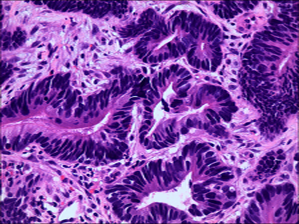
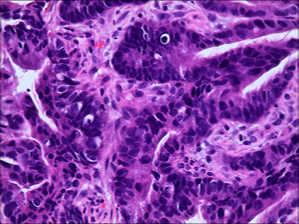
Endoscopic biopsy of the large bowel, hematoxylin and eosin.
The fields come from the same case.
Impression: adenocarcinoma.